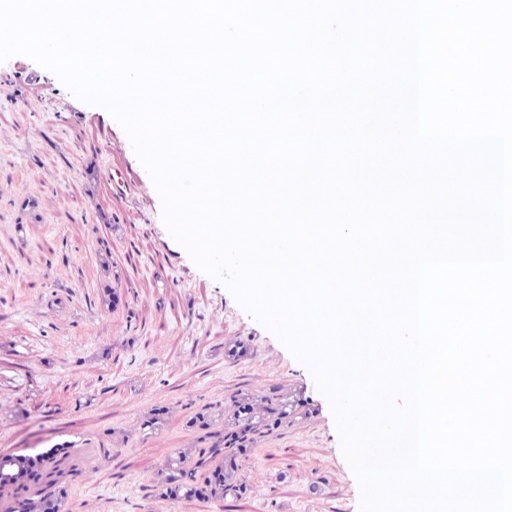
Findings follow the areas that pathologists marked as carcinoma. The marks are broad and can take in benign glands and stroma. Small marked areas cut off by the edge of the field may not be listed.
H&E section of a prostate core biopsy.
Adenocarcinoma of the prostate, Gleason pattern 5 in about 5% of the tissue.